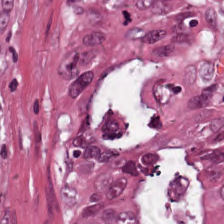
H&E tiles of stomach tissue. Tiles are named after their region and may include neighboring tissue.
Tissue type: tumor epithelium.